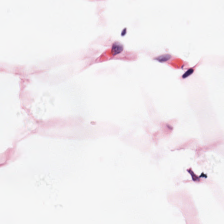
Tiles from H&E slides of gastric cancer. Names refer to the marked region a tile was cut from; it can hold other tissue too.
Tissue type: adipose tissue.
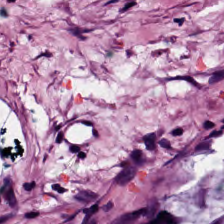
Tissue type: stroma.
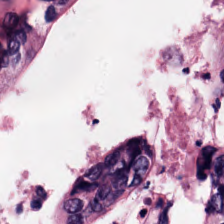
Tissue type: tumor epithelium.
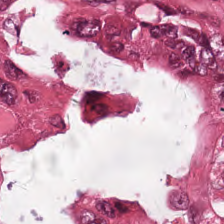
Tissue type: tumor epithelium.
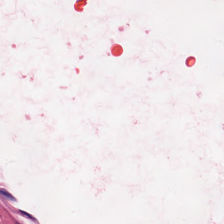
Tissue type: mucus.
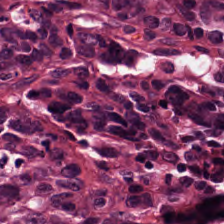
Tissue type: tumor epithelium.
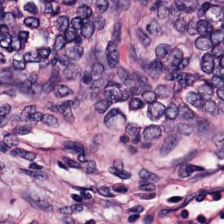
Tissue type: tumor epithelium.
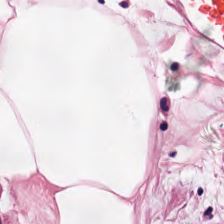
Tissue type: adipose tissue.